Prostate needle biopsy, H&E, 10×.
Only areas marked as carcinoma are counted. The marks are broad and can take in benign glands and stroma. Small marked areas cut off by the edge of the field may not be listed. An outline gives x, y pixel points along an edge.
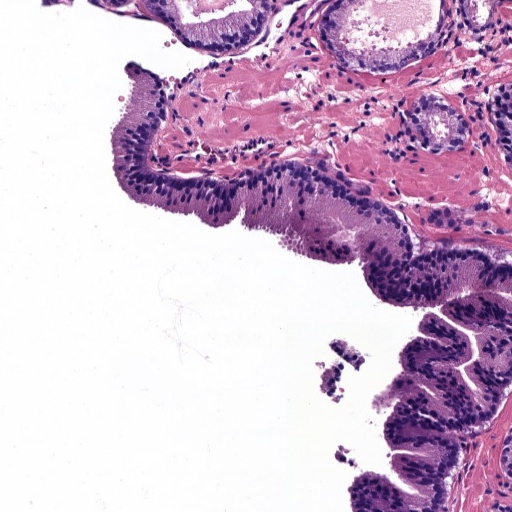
Prostatic adenocarcinoma, Gleason pattern 3 in about 15% of the tissue.
Pattern 3:
102,3 149,7 171,22 197,50 227,60 245,51 263,33 285,0 102,0
308,0 325,51 360,78 402,73 451,39 485,31 496,9 511,9 511,0